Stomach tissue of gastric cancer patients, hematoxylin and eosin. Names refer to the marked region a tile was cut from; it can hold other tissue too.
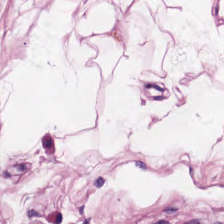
Tissue type: adipose tissue.
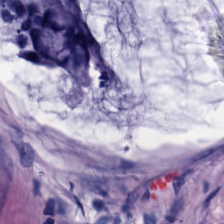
Tissue type: mucus.
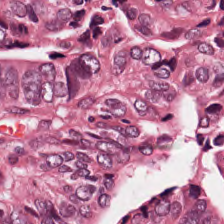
Tissue type: tumor epithelium.
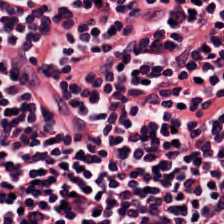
Tissue type: lymphocyte aggregate.